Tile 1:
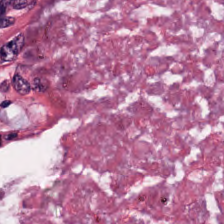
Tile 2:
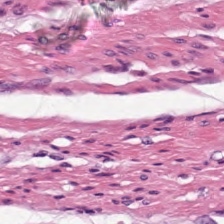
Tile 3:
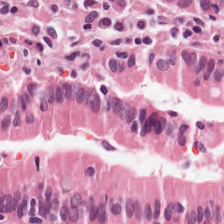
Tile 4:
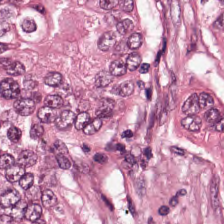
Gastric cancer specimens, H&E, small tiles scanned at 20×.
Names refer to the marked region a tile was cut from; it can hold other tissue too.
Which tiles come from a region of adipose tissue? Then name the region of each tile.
None of them.
Tile 1: debris.
Tile 2: smooth muscle.
Tile 3: normal gastric mucosa.
Tile 4: tumor epithelium.